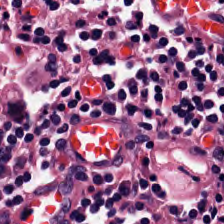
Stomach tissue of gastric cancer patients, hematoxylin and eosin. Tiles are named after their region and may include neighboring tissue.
Tissue type: lymphocyte aggregate.
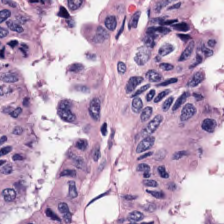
Tissue type: tumor epithelium.
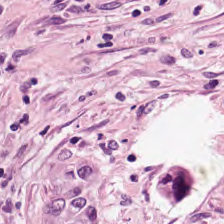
Tissue type: stroma.
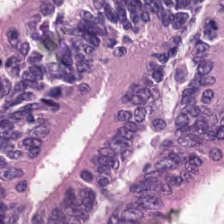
Tissue type: tumor epithelium.